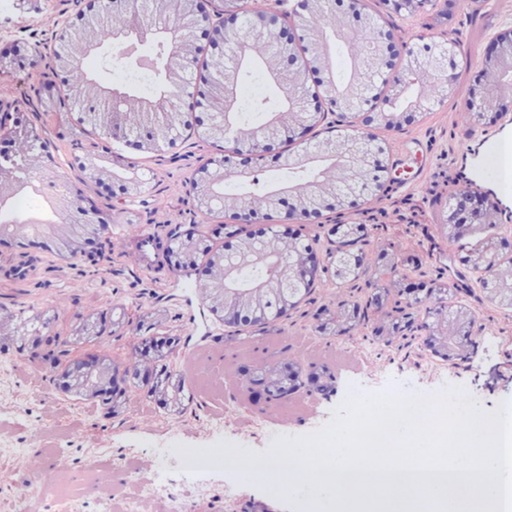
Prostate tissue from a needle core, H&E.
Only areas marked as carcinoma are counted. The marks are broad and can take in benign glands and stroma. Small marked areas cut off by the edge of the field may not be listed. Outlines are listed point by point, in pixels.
Prostatic adenocarcinoma, Gleason pattern 3 in about 45% and pattern 4 in about 20% of the tissue.
Pattern 3:
0,248 80,261 109,240 111,205 141,198 164,157 201,149 178,188 186,213 160,258 189,277 219,328 266,333 315,283 307,228 360,212 391,183 385,132 408,133 447,107 464,111 476,134 511,121 511,28 471,67 453,35 400,50 387,15 355,0 255,14 211,0 82,4 52,40 64,104 47,136 35,137 25,108 4,113
Pattern 4:
0,300 0,356 20,357 57,373 52,382 54,392 94,404 105,422 120,420 128,412 130,395 137,391 158,416 179,421 213,383 213,379 190,381 170,362 188,342 169,328 175,317 166,306 133,315 128,305 72,316 66,306 55,302 17,306
30,19 28,25 21,29 21,33 4,43 0,49 0,75 31,88 37,95 42,120 49,123 62,109 62,90 60,84 45,75 40,68 42,56 31,42 37,20
337,383 333,382 334,366 325,360 315,363 300,359 279,360 259,366 236,363 233,372 238,377 228,378 239,381 245,388 249,408 256,408 263,400 285,399 309,392 329,400
499,202 477,188 463,185 450,190 439,203 450,259 459,276 478,295 483,308 479,311 454,298 445,281 424,277 420,258 402,255 398,245 387,242 369,263 369,216 361,212 341,216 325,231 326,241 337,249 329,264 329,278 335,285 349,286 344,294 318,310 313,322 316,333 324,337 350,335 373,319 374,340 379,344 420,331 437,363 455,366 469,362 478,355 474,339 478,318 489,312 511,314 511,237
370,0 386,14 406,20 427,20 436,28 447,27 463,5 484,4 491,0